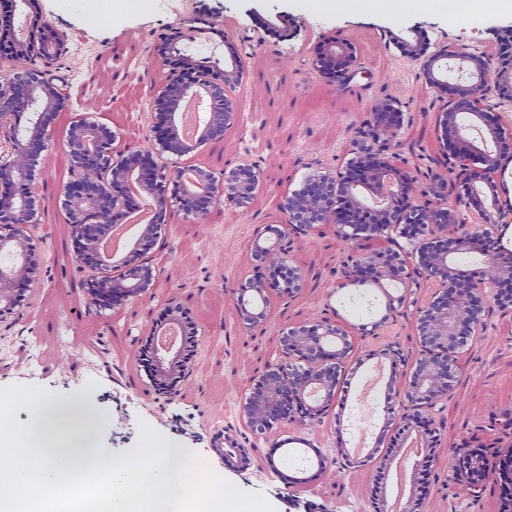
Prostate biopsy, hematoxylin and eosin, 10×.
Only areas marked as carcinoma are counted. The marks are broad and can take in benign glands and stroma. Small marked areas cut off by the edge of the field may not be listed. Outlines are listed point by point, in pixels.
Adenocarcinoma, Gleason pattern 3 in nearly all of the tissue.
Pattern 3:
0,27 0,369 95,375 99,405 282,507 511,511 511,85 348,34 109,56